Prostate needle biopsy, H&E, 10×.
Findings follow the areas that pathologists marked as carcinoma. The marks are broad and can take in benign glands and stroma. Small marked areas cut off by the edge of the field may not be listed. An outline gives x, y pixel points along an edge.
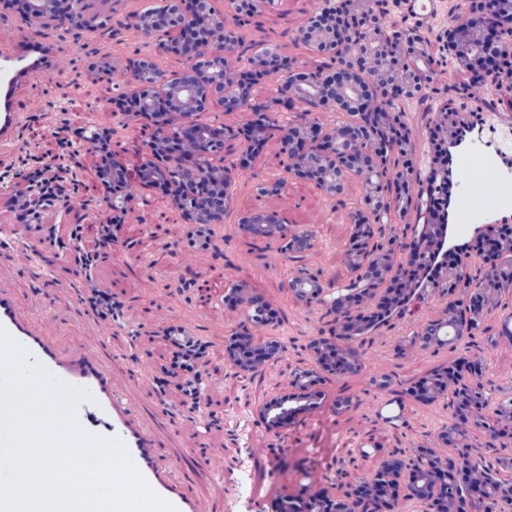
Prostatic adenocarcinoma, Gleason pattern 4 in nearly all of the tissue.
No cribriform glands.
Pattern 4:
(0, 0) (0, 223) (67, 359) (204, 428) (261, 511) (511, 511) (511, 212) (449, 240) (455, 150) (511, 176) (495, 0)